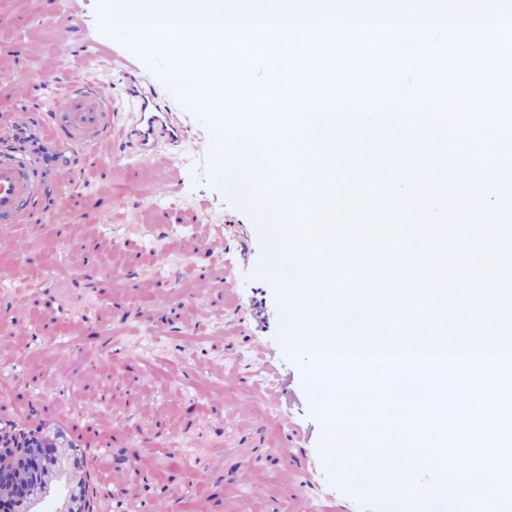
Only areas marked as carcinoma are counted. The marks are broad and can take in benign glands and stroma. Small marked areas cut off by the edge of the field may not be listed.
Prostate needle biopsy, H&E, 10×.
Benign prostatic tissue; no carcinoma.